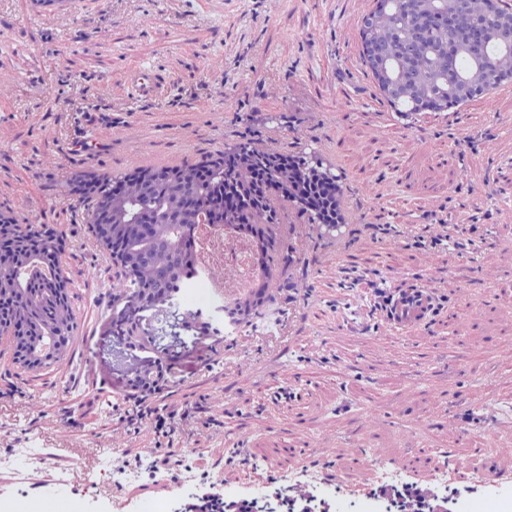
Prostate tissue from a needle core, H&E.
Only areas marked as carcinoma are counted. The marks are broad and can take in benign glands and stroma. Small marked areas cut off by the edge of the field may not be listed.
Adenocarcinoma, Gleason pattern 4 in about 35% of the tissue.
Cribriform glands are present.